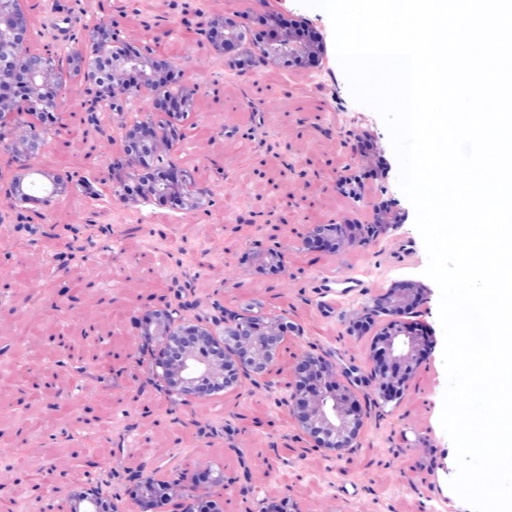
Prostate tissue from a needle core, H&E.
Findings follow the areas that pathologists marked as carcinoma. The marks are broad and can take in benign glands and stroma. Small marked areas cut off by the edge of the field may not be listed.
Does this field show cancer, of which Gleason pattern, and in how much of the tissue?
Yes: adenocarcinoma of the prostate, Gleason pattern 4.
Pattern 4 in about 70% of the tissue.
No cribriform glands.